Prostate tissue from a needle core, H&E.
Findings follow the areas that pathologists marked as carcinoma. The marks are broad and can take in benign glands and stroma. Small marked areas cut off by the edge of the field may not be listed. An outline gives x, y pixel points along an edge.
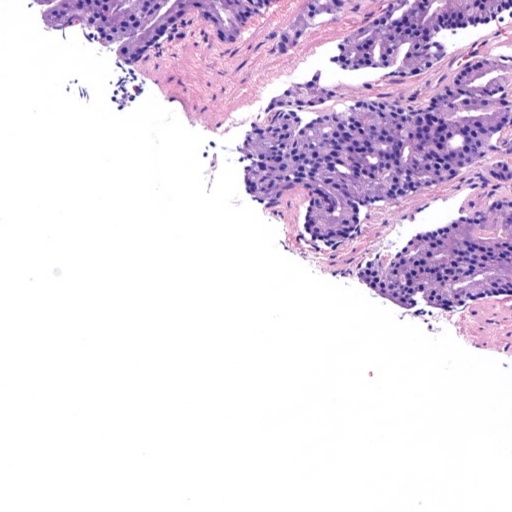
Prostatic adenocarcinoma, Gleason pattern 4 in about 45% of the tissue.
Pattern 4:
(511, 56) (488, 51) (466, 60) (418, 104) (356, 100) (310, 122) (288, 104) (270, 104) (246, 123) (241, 138) (245, 191) (260, 207) (278, 206) (289, 191) (309, 192) (316, 213) (305, 242) (314, 253) (332, 253) (392, 209) (466, 179) (480, 194) (471, 210) (376, 254) (363, 278) (386, 300) (421, 310) (469, 309) (511, 295) (511, 157) (497, 161) (500, 134) (511, 122)